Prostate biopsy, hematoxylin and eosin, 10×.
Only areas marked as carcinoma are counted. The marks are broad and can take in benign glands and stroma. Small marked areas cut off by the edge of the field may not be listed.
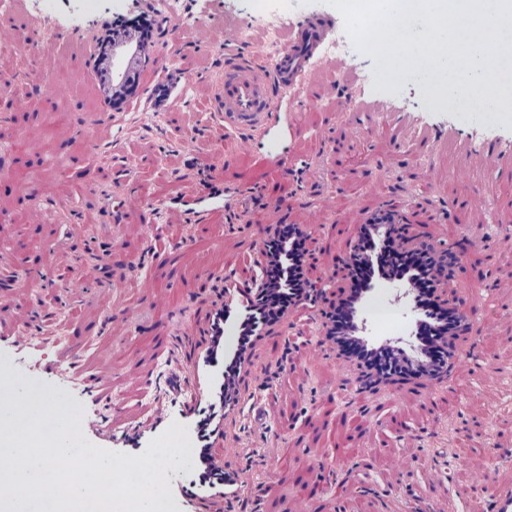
No carcinoma. Benign prostate.